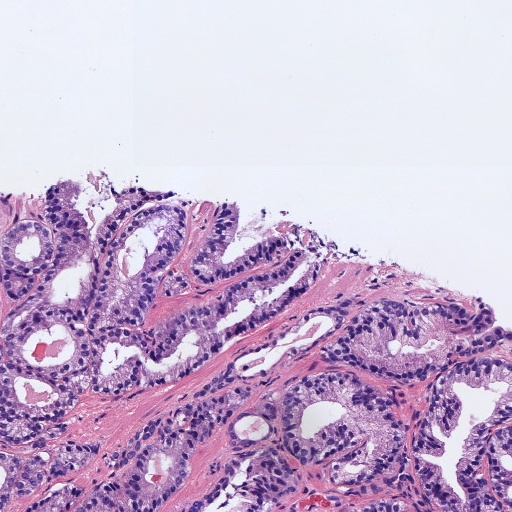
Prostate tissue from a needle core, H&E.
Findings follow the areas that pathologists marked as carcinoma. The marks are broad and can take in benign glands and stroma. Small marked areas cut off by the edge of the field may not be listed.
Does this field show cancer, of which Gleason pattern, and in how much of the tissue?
Yes: adenocarcinoma of the prostate, Gleason pattern 3.
Pattern 3 in nearly all of the tissue.